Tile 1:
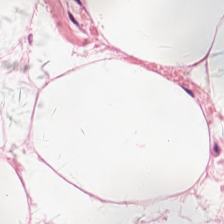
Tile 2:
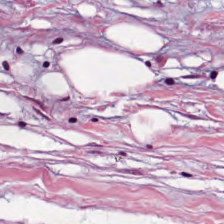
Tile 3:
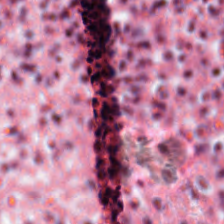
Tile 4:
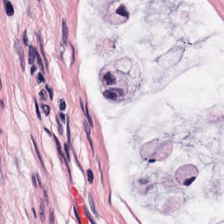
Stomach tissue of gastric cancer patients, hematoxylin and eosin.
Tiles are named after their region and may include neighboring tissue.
Tile 1: adipose tissue.
Tile 2: stroma.
Tile 3: debris.
Tile 4: mucus.